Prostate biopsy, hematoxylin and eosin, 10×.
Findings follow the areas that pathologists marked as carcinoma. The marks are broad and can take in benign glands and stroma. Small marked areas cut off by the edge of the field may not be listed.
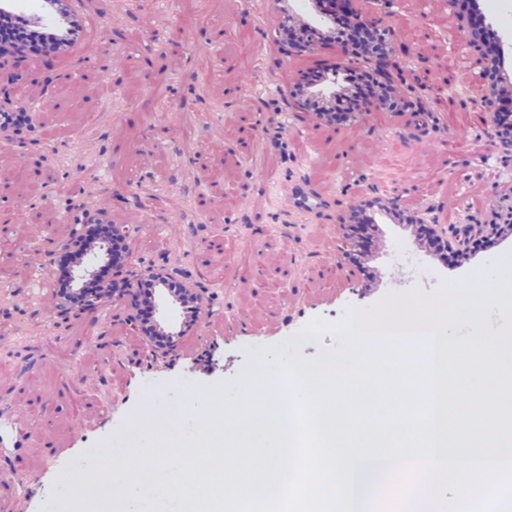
Benign prostatic tissue; no carcinoma.